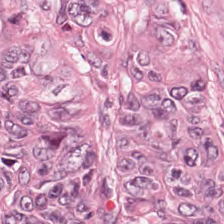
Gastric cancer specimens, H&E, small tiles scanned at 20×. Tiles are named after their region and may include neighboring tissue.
Tissue type: tumor epithelium.
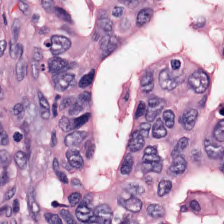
Tissue type: tumor epithelium.
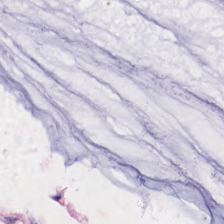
Tissue type: mucus.
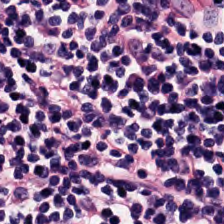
Tissue type: lymphocyte aggregate.
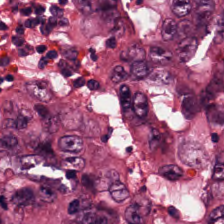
Tissue type: tumor epithelium.
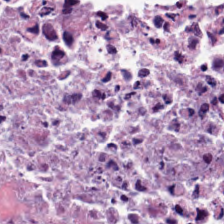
Tissue type: debris.